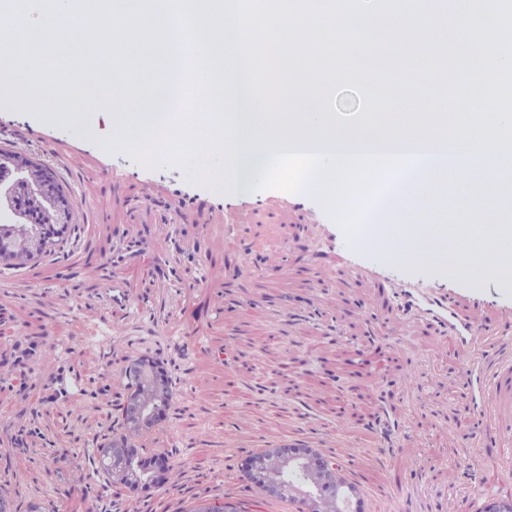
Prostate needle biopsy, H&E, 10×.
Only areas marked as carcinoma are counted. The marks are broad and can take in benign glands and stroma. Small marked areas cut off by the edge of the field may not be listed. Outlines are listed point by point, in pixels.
Adenocarcinoma, Gleason pattern 3 in about 10% of the tissue.
Pattern 3:
155,353 137,356 132,360 129,367 132,394 123,426 118,433 96,446 93,454 97,466 107,477 119,482 127,490 139,493 159,490 167,481 172,468 177,466 175,464 172,467 163,453 134,447 127,441 128,438 139,438 161,429 174,409 175,383 167,361
237,467 256,490 279,495 302,510 367,511 364,495 333,469 328,456 308,442 276,444